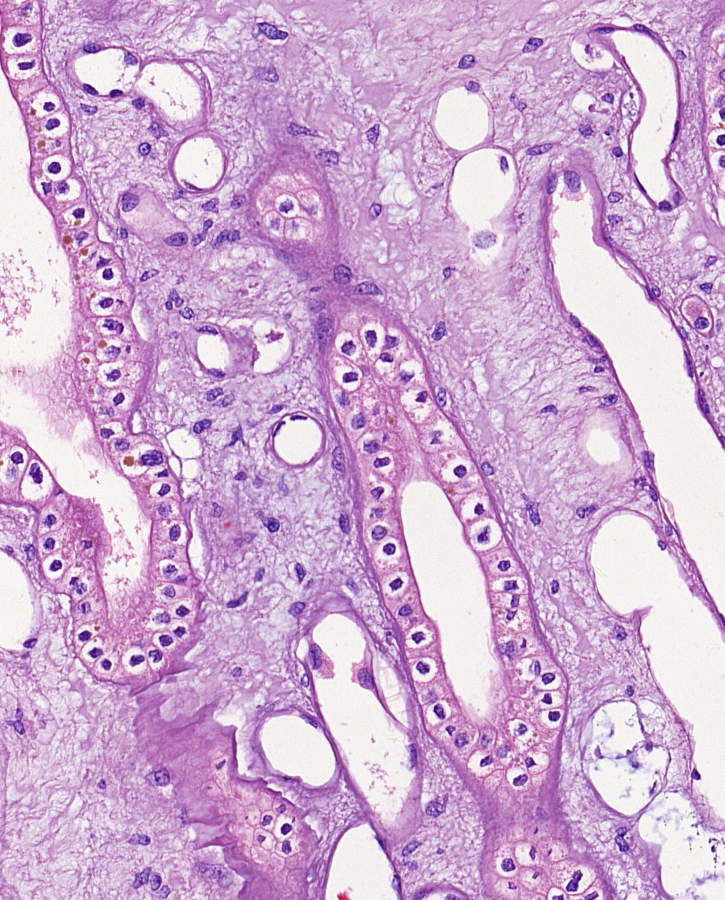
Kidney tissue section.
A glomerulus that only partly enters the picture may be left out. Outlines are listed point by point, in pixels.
This field holds no glomerulus.